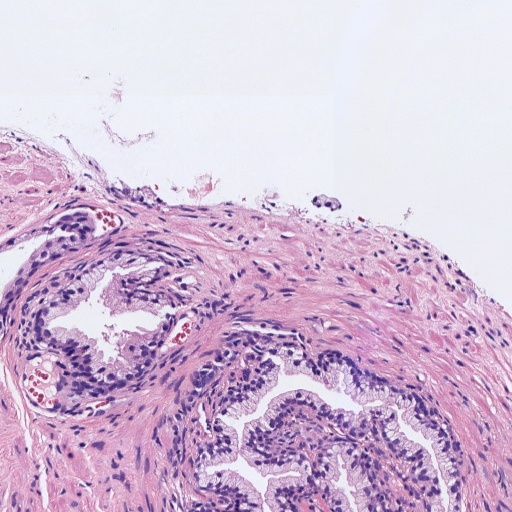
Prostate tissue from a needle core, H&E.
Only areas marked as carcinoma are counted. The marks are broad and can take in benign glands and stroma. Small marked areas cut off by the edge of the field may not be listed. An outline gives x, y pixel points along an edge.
Benign prostatic tissue; no carcinoma.